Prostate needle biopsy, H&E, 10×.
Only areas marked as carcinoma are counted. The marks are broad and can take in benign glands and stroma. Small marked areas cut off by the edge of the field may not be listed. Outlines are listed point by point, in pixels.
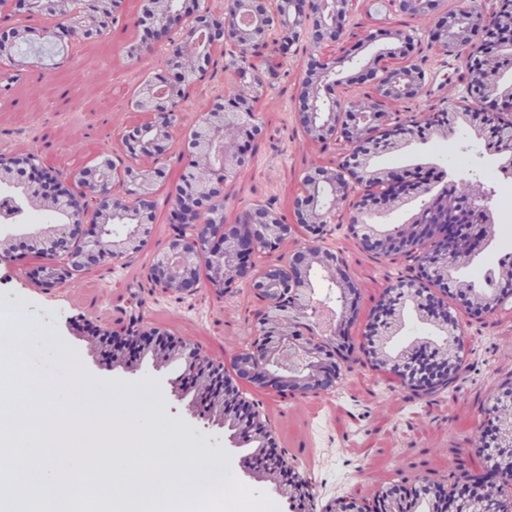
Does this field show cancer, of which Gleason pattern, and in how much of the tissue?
Yes: adenocarcinoma of the prostate, Gleason pattern 3.
Pattern 3 in about 45% of the tissue.
Pattern 3:
(145, 0) (118, 66) (135, 71) (163, 44) (167, 58) (136, 87) (133, 118) (118, 144) (93, 154) (71, 185) (35, 154) (0, 154) (0, 222) (52, 214) (51, 223) (0, 231) (0, 273) (20, 265) (35, 293) (56, 297) (73, 281) (135, 258) (156, 293) (192, 293) (201, 283) (215, 301) (248, 295) (258, 306) (230, 353) (239, 381) (276, 394) (336, 388) (351, 369) (359, 295) (345, 249) (321, 241) (351, 219) (351, 174) (331, 166) (295, 174) (285, 211) (240, 203) (266, 136) (261, 104) (299, 59) (294, 136) (336, 156) (393, 115) (366, 95) (393, 106) (415, 100) (436, 62) (478, 40) (488, 8) (465, 0) (416, 30) (440, 0) (370, 0) (351, 40) (352, 0)
(0, 113) (31, 74) (66, 65) (76, 46) (107, 40) (128, 0) (0, 0)